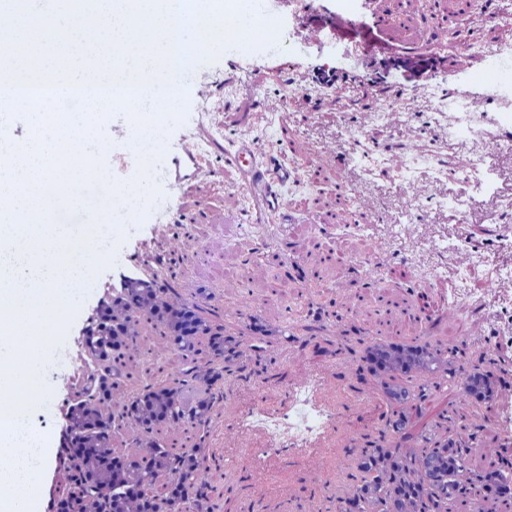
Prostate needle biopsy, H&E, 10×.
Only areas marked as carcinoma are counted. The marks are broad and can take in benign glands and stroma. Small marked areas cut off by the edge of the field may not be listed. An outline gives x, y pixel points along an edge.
Adenocarcinoma of the prostate, Gleason pattern 4 in about 25% of the tissue.
No cribriform glands.
Pattern 4:
238,332 140,280 118,287 77,353 42,511 147,511 150,478 136,441 232,374
381,344 370,459 337,511 511,511 511,400 502,380 434,341